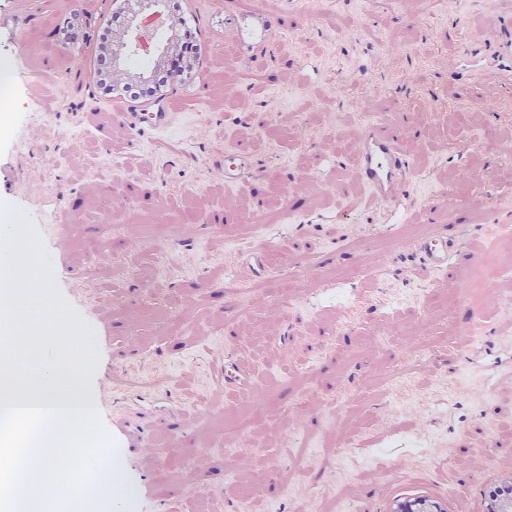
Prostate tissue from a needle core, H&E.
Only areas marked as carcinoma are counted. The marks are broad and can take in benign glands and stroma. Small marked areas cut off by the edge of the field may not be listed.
Prostatic adenocarcinoma, Gleason pattern 3 in about 5% of the tissue.